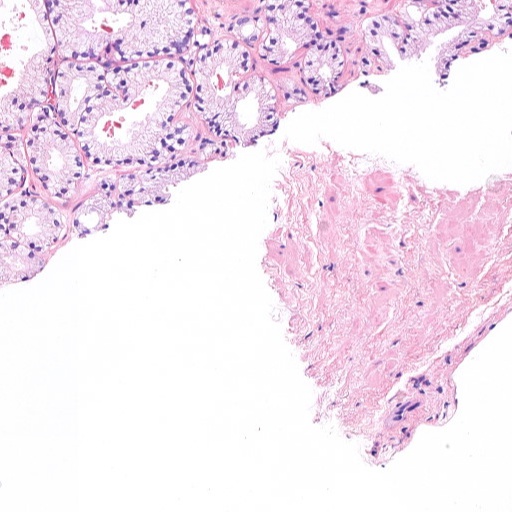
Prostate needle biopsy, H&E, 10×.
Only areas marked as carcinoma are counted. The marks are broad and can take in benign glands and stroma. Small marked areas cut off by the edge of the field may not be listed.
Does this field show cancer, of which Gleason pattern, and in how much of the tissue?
Yes: adenocarcinoma of the prostate, Gleason pattern 3.
Pattern 3 in about 45% of the tissue.